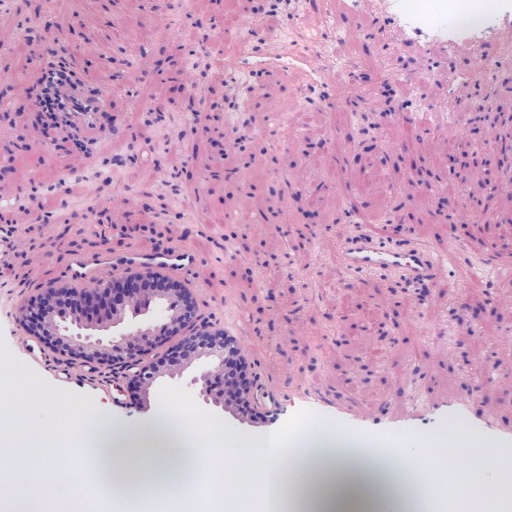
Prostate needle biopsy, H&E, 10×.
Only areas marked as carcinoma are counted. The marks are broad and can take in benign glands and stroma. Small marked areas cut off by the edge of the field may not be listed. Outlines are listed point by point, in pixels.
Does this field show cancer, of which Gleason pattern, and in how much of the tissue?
No carcinoma. Benign prostate.